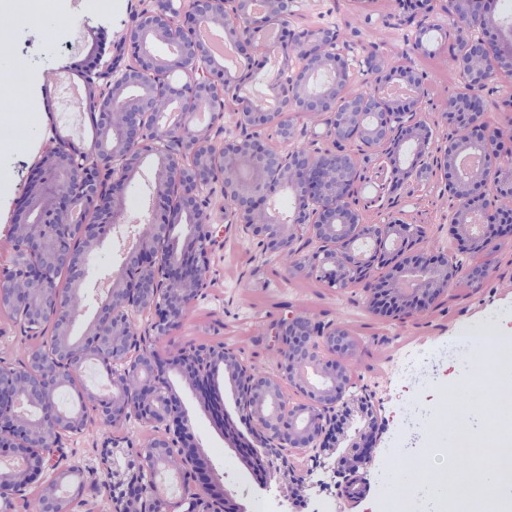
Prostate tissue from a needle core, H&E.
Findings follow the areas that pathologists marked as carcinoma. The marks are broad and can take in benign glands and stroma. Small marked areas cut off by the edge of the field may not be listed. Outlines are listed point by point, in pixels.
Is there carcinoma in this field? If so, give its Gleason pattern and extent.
Yes: adenocarcinoma, Gleason pattern 3.
Pattern 3 in nearly all of the tissue.
Pattern 3:
138,0 96,63 40,72 45,165 0,261 0,511 321,511 384,441 360,371 511,233 511,12